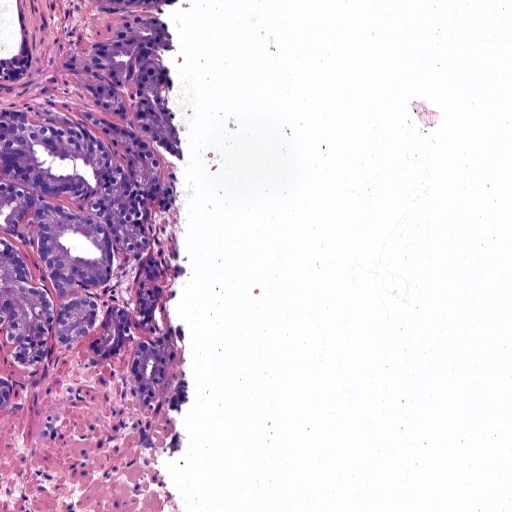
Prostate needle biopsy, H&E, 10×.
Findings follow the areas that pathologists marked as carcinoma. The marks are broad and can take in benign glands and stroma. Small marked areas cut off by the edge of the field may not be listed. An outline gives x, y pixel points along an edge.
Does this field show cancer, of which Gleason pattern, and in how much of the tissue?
Yes: adenocarcinoma, Gleason patterns 3 and 4.
Pattern 3 in about 10% and pattern 4 in about 5% of the tissue.
Pattern 3:
0,180 0,234 13,235 33,249 55,296 62,301 105,287 114,271 109,232 87,217 72,216 31,191
Pattern 4:
0,235 0,329 5,325 1,340 13,345 9,356 13,366 37,369 46,363 54,348 57,305 51,294 28,277 16,246